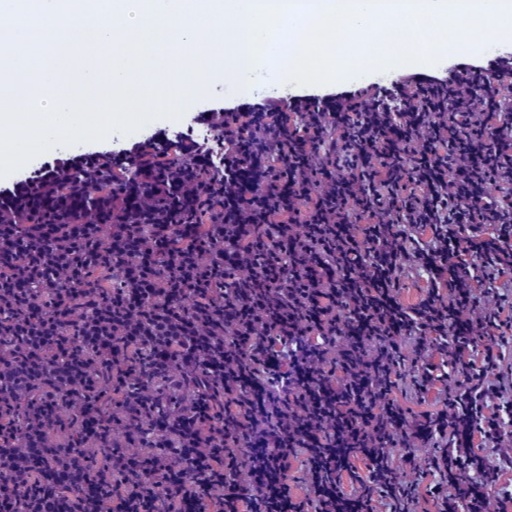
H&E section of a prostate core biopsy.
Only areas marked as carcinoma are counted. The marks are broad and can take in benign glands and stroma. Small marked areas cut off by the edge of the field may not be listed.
Prostatic adenocarcinoma, Gleason pattern 5 in nearly all of the tissue.